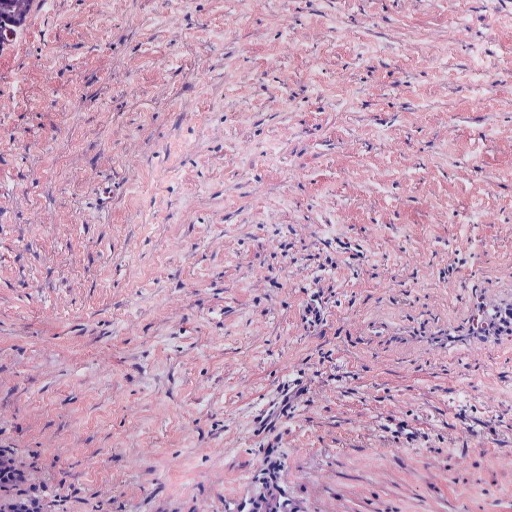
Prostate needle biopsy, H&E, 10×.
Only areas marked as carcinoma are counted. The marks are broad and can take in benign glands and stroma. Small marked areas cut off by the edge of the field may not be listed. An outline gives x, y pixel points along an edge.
Diagnosis: adenocarcinoma of the prostate
Gleason pattern 4: under 5% of the tissue
Pattern 4:
37,0 0,0 0,66 9,48 24,30 24,24